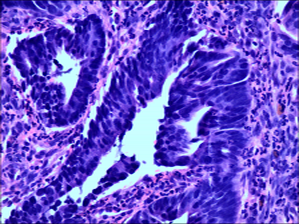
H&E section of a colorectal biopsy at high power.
This is adenocarcinoma.